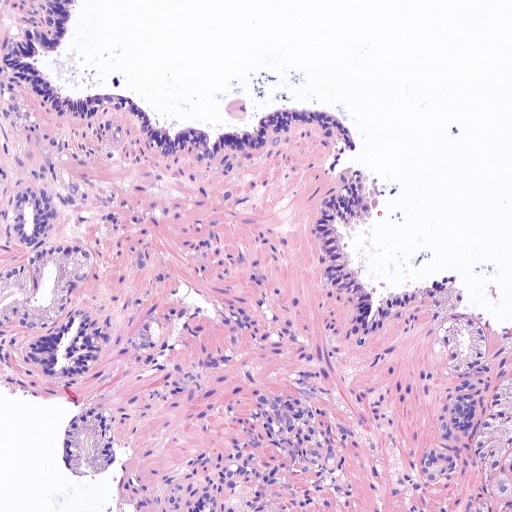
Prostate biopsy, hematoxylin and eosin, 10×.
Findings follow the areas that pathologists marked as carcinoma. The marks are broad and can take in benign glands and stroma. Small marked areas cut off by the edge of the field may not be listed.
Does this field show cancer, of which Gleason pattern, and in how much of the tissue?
Yes: adenocarcinoma of the prostate, Gleason pattern 3.
Pattern 3 in about 10% of the tissue.